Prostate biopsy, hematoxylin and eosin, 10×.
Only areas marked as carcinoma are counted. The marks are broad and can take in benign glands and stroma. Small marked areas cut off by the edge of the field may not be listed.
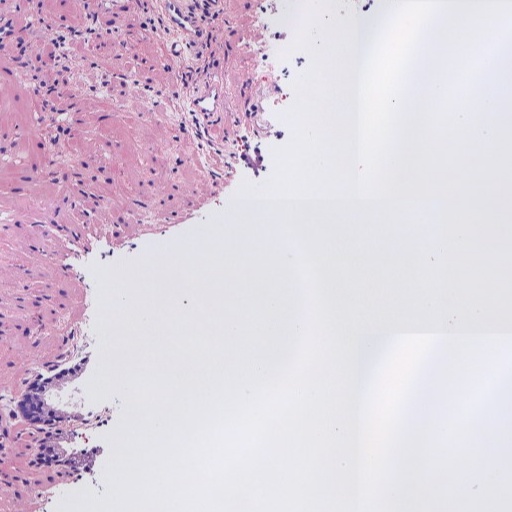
Benign prostatic tissue; no carcinoma.